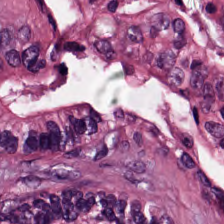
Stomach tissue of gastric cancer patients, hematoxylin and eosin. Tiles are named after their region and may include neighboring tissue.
Region of tumor epithelium.
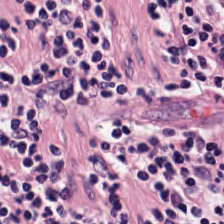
Region of lymphocyte aggregate.
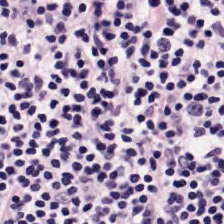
Region of lymphocyte aggregate.
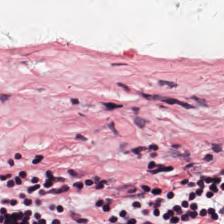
Region of stroma.
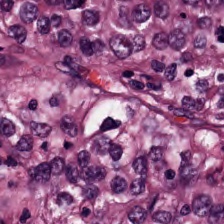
Region of tumor epithelium.
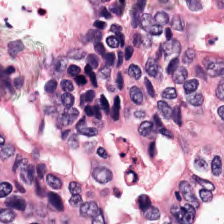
Region of tumor epithelium.